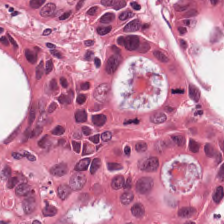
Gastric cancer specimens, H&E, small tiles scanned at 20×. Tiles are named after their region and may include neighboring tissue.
Region of tumor epithelium.
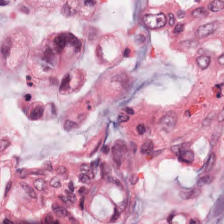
Region of tumor epithelium.
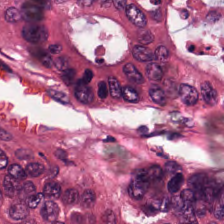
Region of tumor epithelium.
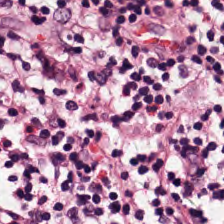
Region of lymphocyte aggregate.
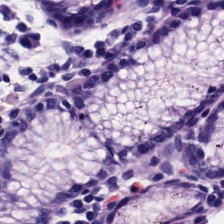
Region of normal gastric mucosa.
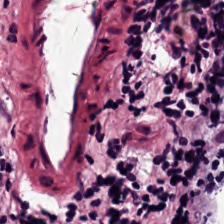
Region of lymphocyte aggregate.
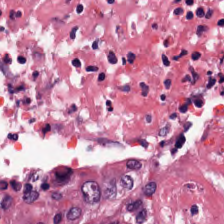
Region of debris.
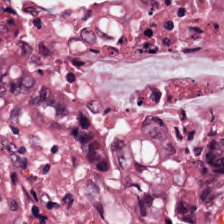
Region of tumor epithelium.